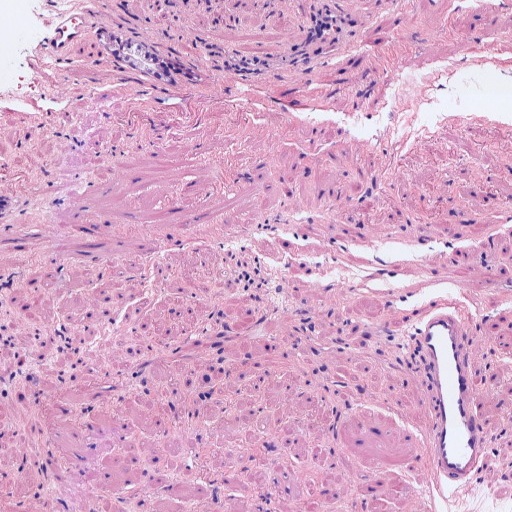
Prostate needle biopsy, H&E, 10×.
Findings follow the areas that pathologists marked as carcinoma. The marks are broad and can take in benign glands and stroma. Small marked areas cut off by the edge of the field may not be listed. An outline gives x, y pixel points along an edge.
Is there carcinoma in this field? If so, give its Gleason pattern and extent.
Benign prostatic tissue; no carcinoma.